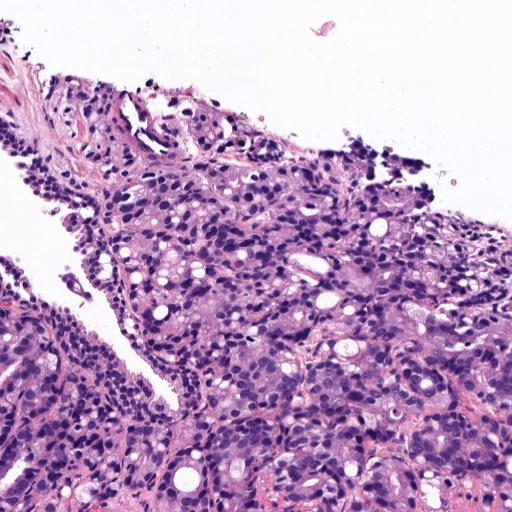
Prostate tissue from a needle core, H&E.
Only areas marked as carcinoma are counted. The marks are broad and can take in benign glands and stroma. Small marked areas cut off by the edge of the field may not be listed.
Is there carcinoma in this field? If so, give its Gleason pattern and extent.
Yes: adenocarcinoma of the prostate, Gleason pattern 4.
Pattern 4 in about 20% of the tissue.